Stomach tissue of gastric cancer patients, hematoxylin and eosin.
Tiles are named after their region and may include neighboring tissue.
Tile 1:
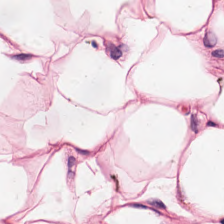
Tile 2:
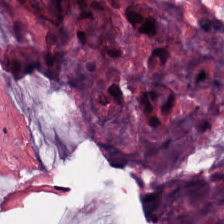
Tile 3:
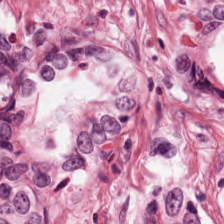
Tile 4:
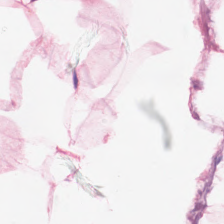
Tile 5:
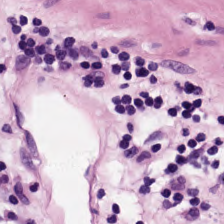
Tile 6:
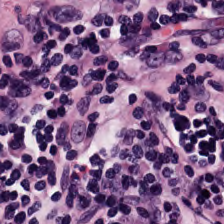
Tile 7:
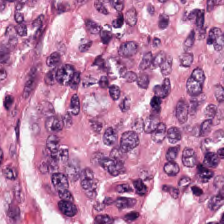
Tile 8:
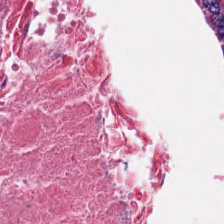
Tile 1: adipose tissue.
Tile 2: tumor epithelium.
Tile 3: tumor epithelium.
Tile 4: adipose tissue.
Tile 5: lymphocyte aggregate.
Tile 6: lymphocyte aggregate.
Tile 7: tumor epithelium.
Tile 8: debris.